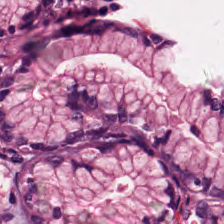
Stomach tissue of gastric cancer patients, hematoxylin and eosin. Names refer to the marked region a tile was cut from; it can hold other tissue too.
Region of normal gastric mucosa.
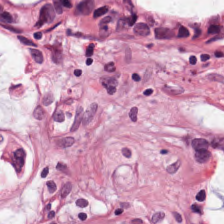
Region of stroma.
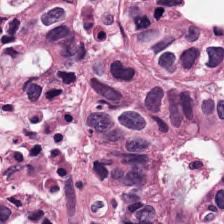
Region of tumor epithelium.
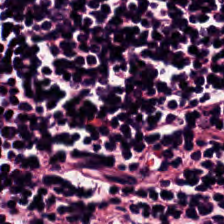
Region of lymphocyte aggregate.